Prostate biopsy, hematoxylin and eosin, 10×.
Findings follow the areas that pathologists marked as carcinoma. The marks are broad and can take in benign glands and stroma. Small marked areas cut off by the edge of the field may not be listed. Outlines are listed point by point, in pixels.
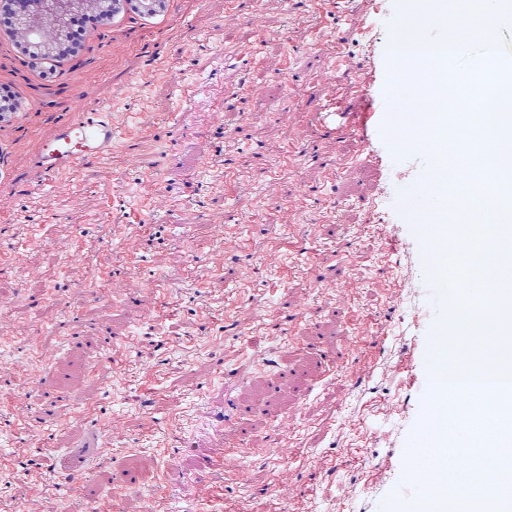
Adenocarcinoma of the prostate, Gleason pattern 3 in under 5% of the tissue.
Pattern 3:
142,0 0,0 0,168 12,151 9,102 99,21